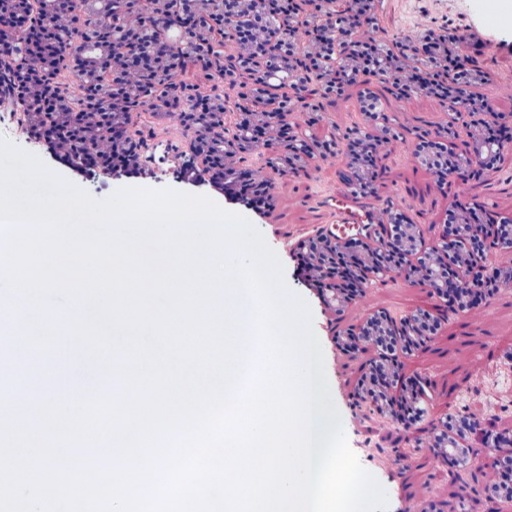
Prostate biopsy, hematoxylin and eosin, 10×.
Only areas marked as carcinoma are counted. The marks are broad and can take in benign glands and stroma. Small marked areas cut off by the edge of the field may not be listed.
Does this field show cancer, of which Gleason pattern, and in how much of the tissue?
Yes: prostatic adenocarcinoma, Gleason pattern 4.
Pattern 4 in nearly all of the tissue.
No cribriform glands.